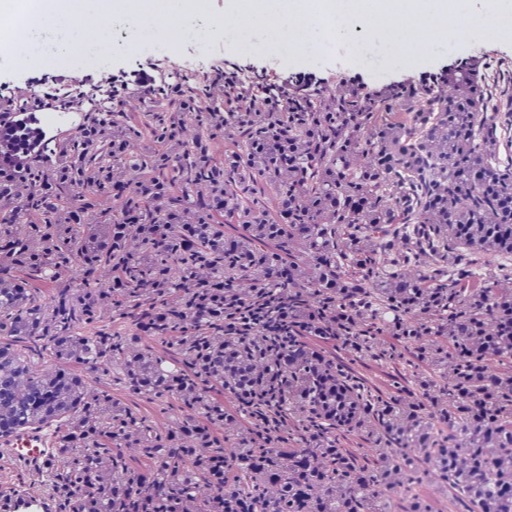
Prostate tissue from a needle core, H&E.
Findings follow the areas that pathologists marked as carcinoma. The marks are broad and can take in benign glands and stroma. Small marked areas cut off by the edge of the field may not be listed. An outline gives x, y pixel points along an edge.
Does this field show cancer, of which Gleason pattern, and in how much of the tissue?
Yes: prostatic adenocarcinoma, Gleason patterns 5 and 4.
Pattern 5 in nearly all and pattern 4 in under 5% of the tissue.
Pattern 5:
0,214 0,511 511,511 511,90 124,98 87,161
Pattern 4:
102,101 98,104 93,95 76,95 75,90 25,90 1,97 0,199 13,197 22,180 80,131 102,107